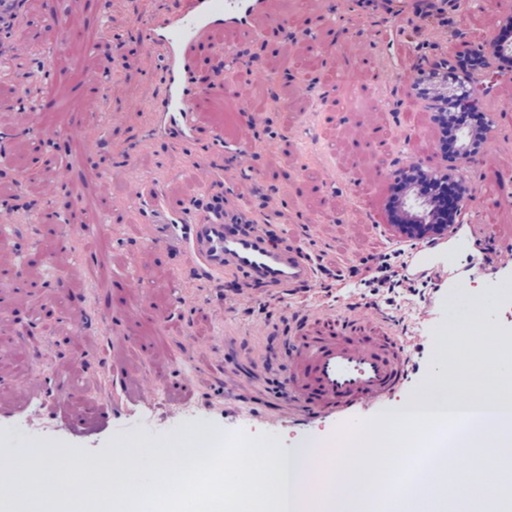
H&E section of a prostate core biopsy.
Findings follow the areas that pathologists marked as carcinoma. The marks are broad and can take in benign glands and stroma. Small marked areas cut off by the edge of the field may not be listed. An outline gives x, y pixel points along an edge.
Benign prostatic tissue; no carcinoma.